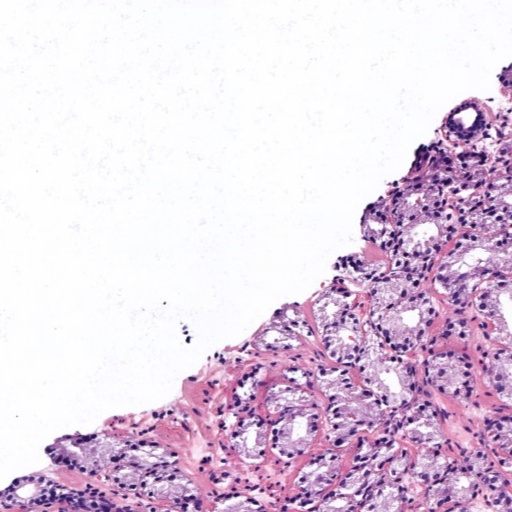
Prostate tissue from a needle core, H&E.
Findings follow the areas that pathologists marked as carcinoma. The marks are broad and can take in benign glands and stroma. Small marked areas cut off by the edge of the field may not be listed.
Adenocarcinoma of the prostate, Gleason pattern 4 in nearly all of the tissue.
Cribriform pattern: absent.